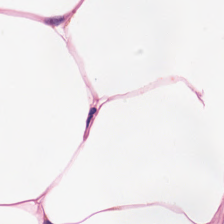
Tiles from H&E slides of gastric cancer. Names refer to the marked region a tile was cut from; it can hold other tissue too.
Adipose tissue.
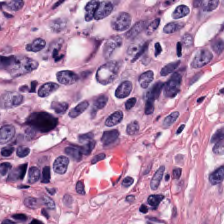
Tumor epithelium.
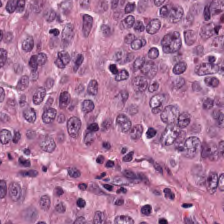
Tumor epithelium.
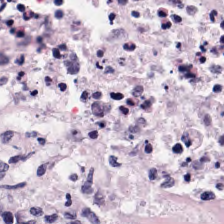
Debris.
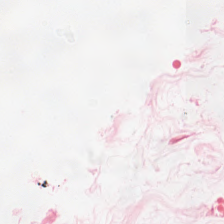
Mucin.
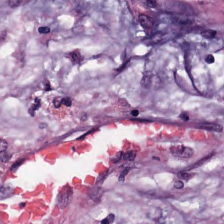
Mucin.
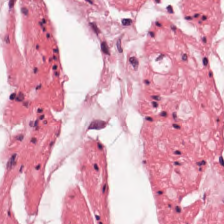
Smooth muscle.
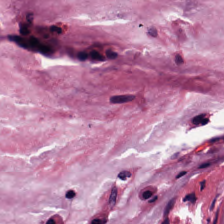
Stroma.